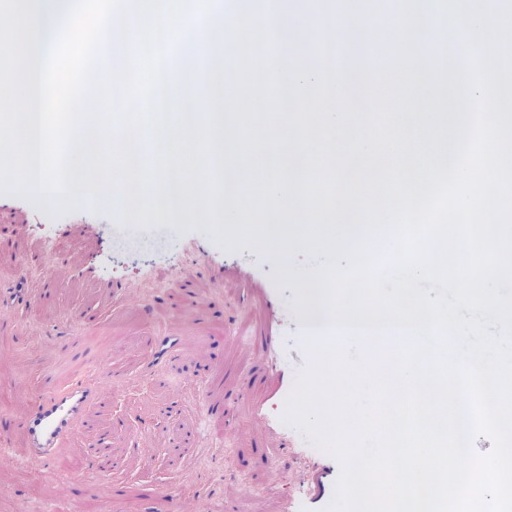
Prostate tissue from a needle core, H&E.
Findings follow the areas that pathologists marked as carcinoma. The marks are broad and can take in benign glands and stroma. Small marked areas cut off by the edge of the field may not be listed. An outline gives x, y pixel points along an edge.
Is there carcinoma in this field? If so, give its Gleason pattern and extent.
Benign prostatic tissue; no carcinoma.